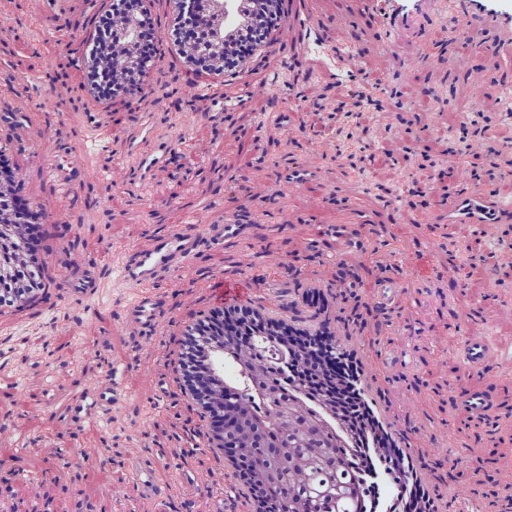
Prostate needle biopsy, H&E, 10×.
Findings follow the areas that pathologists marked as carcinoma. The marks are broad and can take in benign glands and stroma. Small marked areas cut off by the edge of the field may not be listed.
No carcinoma. Benign prostate.